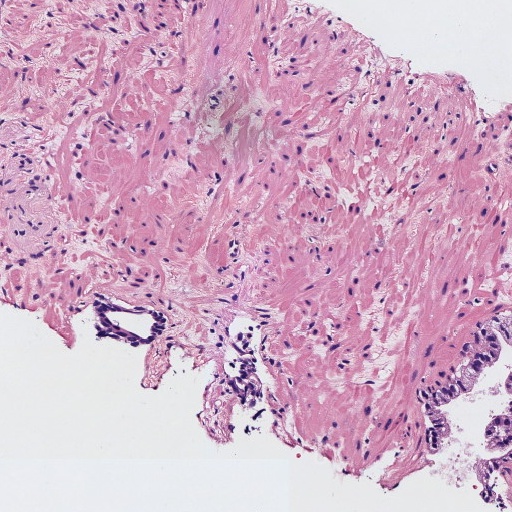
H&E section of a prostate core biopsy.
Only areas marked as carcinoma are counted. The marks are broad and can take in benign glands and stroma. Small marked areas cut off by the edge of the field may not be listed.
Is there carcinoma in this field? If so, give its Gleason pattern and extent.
No carcinoma. Benign prostate.